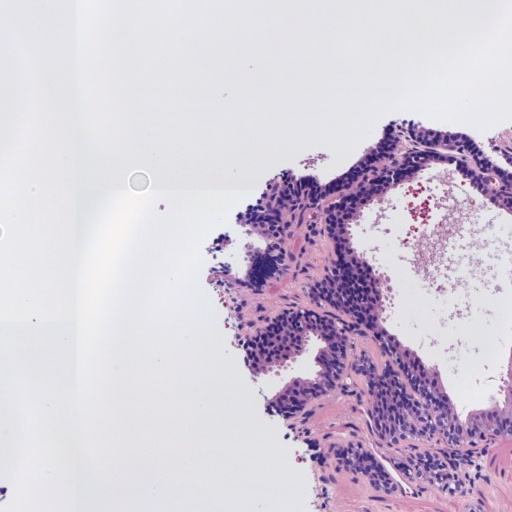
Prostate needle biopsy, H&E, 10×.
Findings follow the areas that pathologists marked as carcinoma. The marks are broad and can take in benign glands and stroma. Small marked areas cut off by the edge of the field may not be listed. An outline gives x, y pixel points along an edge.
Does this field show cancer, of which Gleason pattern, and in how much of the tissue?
No carcinoma. Benign prostate.